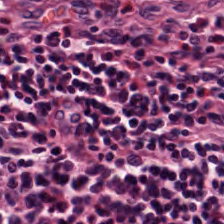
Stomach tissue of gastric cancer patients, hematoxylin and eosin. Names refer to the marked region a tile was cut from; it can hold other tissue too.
Lymphocyte aggregate.
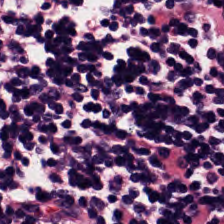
Lymphocyte aggregate.
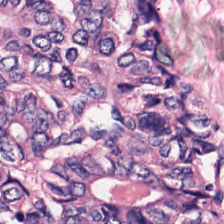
Tumor epithelium.
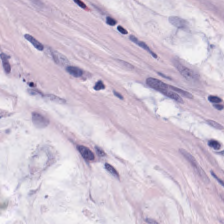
Stroma.
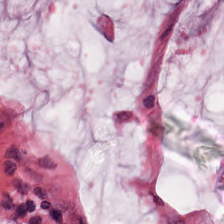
Mucin.
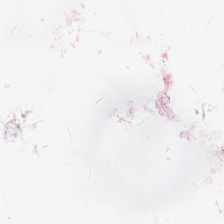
Mucin.
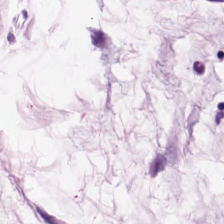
Mucin.
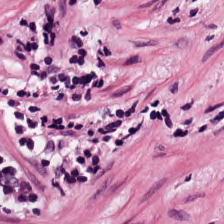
Stroma.